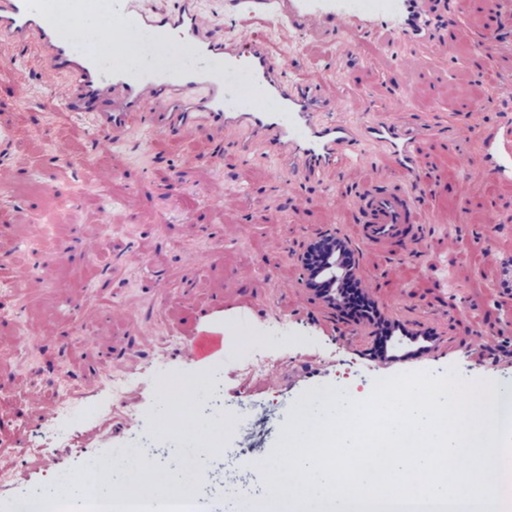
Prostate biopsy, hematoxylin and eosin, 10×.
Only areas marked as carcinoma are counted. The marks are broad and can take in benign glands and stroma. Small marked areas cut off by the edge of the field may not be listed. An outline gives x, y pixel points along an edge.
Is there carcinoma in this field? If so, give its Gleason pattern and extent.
Benign prostatic tissue; no carcinoma.